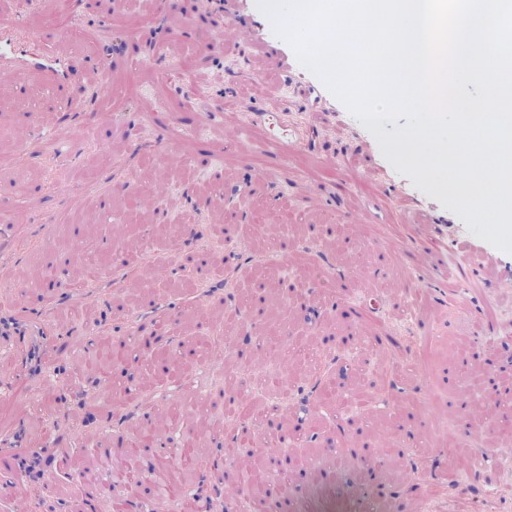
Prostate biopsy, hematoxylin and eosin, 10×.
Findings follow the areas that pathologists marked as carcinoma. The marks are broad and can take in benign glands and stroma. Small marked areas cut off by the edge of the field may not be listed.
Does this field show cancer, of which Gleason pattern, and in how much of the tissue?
No carcinoma. Benign prostate.